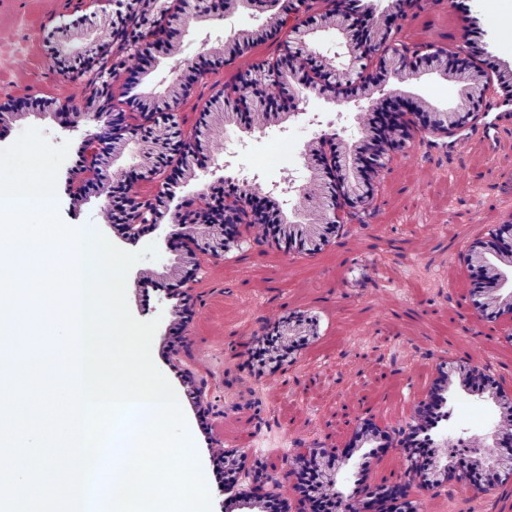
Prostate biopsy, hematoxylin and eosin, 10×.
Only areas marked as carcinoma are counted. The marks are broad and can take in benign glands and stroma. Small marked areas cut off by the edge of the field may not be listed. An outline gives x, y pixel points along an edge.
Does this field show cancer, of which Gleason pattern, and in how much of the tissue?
No carcinoma. Benign prostate.